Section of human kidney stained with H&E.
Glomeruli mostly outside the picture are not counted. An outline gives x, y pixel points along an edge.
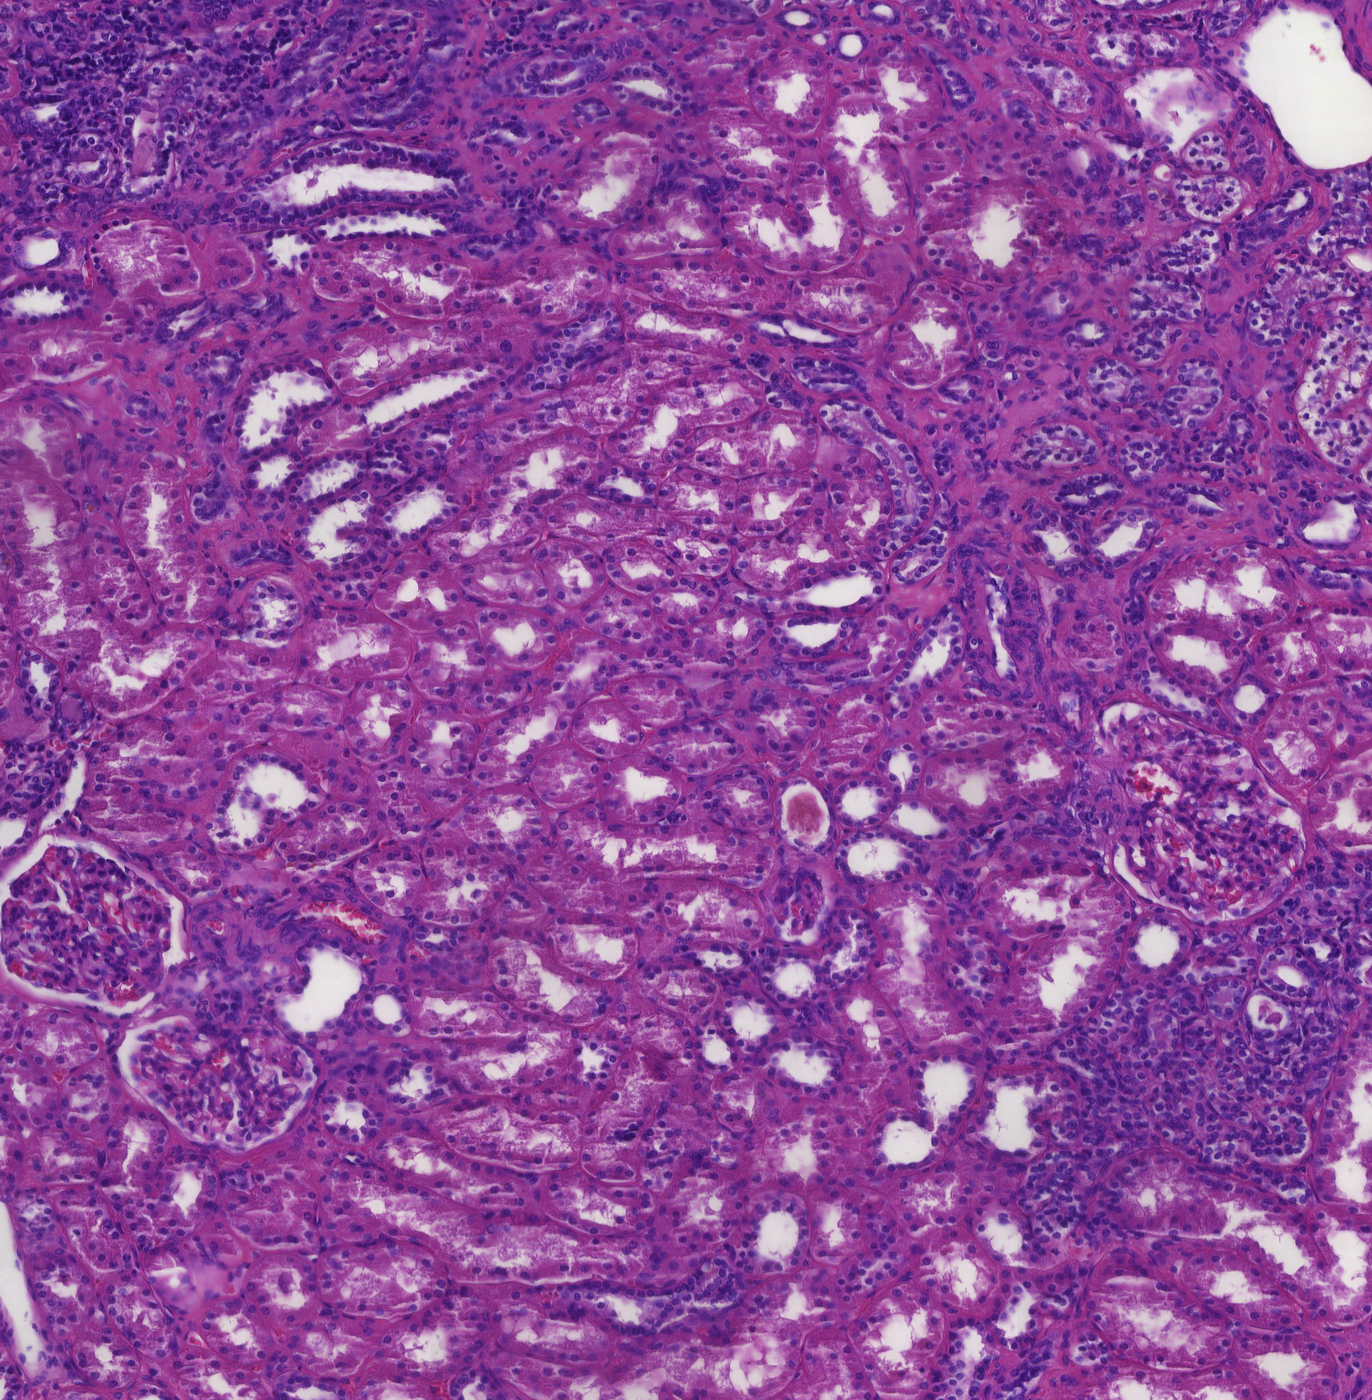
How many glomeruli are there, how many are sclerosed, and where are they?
3 glomeruli, none sclerotic.
Non-sclerosed:
- 49,834 14,866 0,888 0,972 18,992 49,998 84,1015 109,1015 159,997 198,950 199,935 184,893 159,871 88,833 60,829 (cut by the edge)
- 107,1032 102,1063 113,1078 175,1127 230,1151 246,1151 292,1128 313,1098 322,1070 316,1043 304,1036 219,1022 188,1005 126,1017
- 1106,710 1095,836 1115,883 1158,909 1192,919 1252,915 1295,883 1312,852 1311,824 1262,759 1233,739 1157,709 1118,703